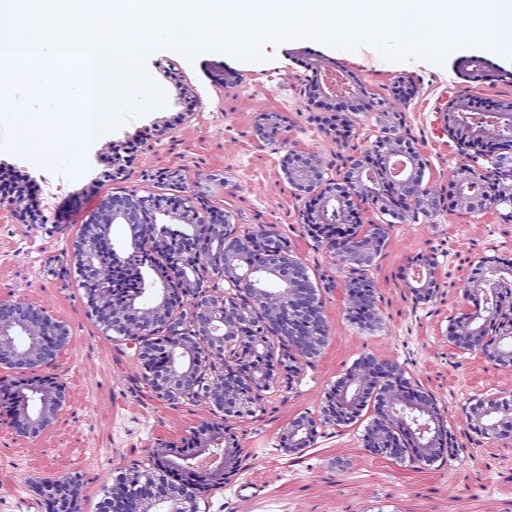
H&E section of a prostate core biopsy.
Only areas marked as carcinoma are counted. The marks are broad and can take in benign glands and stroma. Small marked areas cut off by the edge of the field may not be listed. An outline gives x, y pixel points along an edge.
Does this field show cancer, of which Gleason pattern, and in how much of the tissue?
Yes: adenocarcinoma of the prostate, Gleason pattern 3.
Pattern 3 in about 85% of the tissue.
Pattern 3:
511,71 320,50 90,216 64,291 0,286 0,511 238,511 251,470 352,453 389,475 343,511 511,511